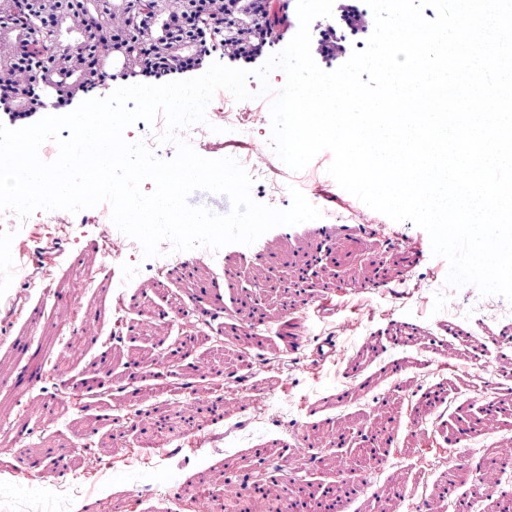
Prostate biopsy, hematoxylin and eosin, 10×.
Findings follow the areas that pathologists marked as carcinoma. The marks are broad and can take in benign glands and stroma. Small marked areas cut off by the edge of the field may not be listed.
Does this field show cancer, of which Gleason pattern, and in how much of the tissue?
Yes: prostatic adenocarcinoma, Gleason pattern 4.
Pattern 4 in about 15% of the tissue.